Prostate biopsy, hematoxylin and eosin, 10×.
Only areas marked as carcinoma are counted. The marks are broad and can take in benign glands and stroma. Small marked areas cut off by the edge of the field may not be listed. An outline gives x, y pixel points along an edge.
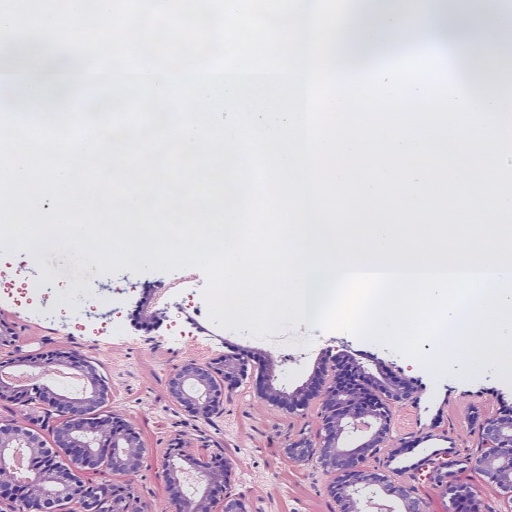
Prostatic adenocarcinoma, Gleason pattern 3 in about 75% of the tissue.
Pattern 3:
0,339 0,511 511,511 511,441 458,412 255,390 139,332